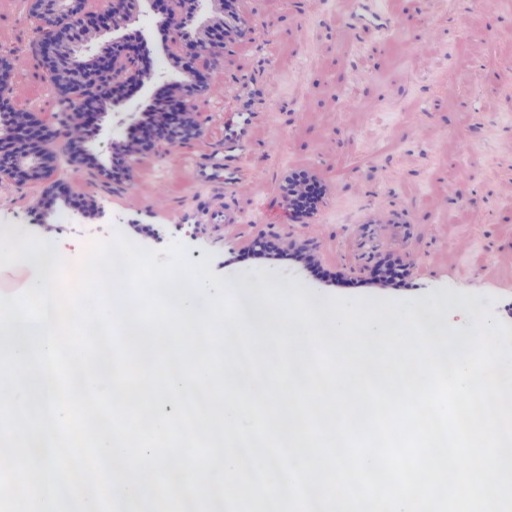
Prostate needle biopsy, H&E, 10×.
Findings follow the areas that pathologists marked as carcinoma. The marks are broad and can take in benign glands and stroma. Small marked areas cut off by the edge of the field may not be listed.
Benign prostatic tissue; no carcinoma.